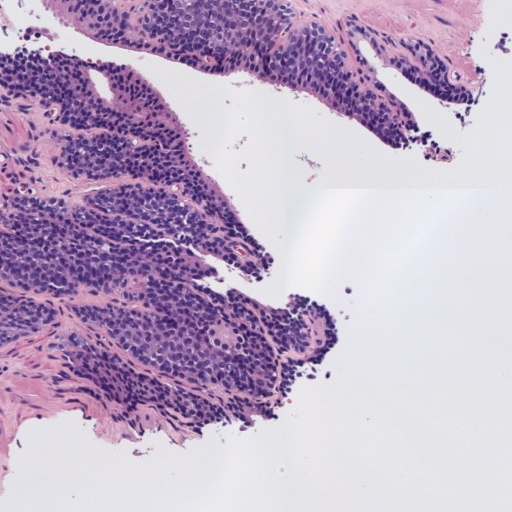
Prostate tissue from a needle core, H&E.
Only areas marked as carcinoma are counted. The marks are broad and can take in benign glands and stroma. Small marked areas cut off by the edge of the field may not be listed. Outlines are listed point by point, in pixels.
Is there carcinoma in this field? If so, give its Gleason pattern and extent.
Benign prostatic tissue; no carcinoma.